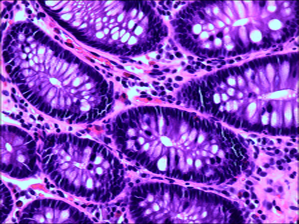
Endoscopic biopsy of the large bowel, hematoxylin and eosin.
Findings: benign colorectal glands without dysplasia.